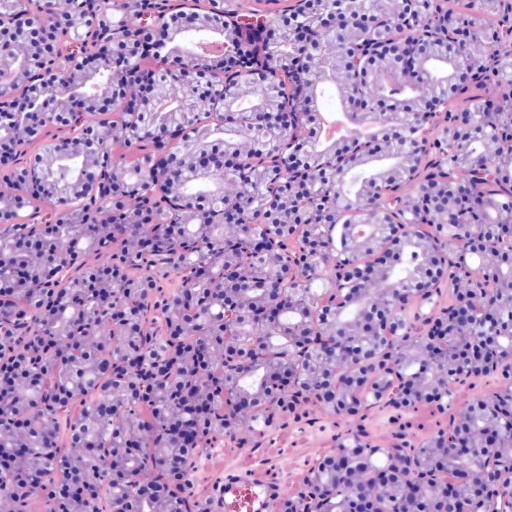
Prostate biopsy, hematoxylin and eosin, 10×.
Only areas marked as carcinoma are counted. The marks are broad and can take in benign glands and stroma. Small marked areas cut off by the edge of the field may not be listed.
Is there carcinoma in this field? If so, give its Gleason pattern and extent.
Yes: prostatic adenocarcinoma, Gleason pattern 4.
Pattern 4 in nearly all of the tissue.